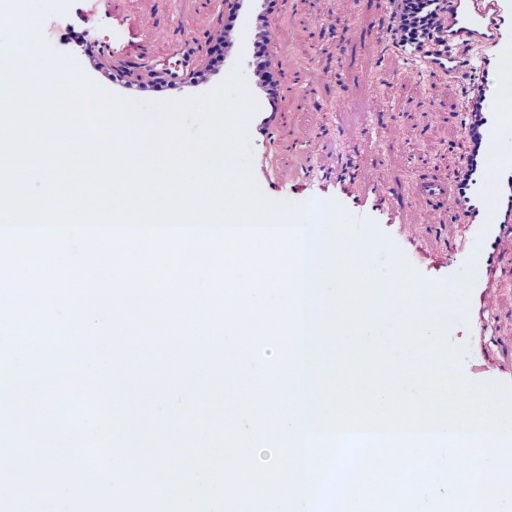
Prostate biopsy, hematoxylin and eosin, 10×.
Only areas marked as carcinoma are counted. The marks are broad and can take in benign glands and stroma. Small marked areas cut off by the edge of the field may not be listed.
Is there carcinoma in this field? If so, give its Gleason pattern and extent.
Benign prostatic tissue; no carcinoma.